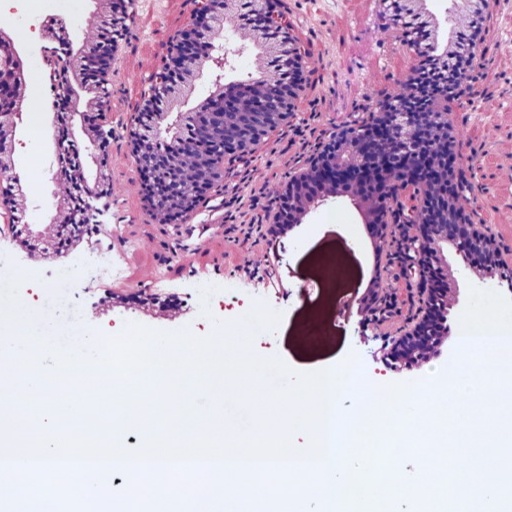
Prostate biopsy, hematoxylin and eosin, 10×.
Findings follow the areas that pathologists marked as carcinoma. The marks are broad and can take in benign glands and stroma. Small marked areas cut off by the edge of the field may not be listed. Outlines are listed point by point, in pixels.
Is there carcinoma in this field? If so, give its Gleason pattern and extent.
No carcinoma. Benign prostate.